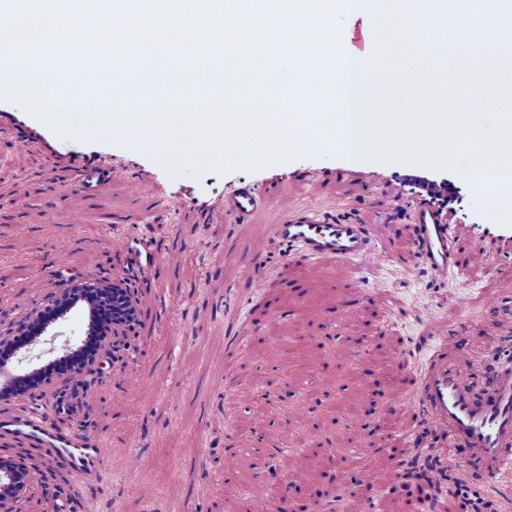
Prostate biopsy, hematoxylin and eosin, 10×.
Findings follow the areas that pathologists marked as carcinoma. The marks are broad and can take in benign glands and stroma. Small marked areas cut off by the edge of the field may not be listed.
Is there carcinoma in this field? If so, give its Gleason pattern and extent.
No carcinoma. Benign prostate.